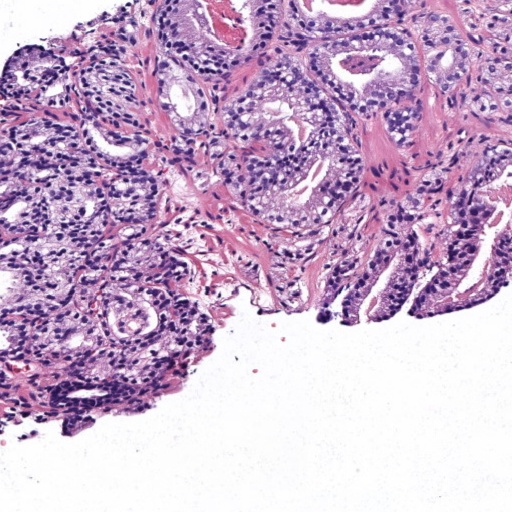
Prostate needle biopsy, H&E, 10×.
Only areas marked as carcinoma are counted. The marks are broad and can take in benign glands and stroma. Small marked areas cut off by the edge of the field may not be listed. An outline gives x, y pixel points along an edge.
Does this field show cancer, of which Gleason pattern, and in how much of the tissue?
Yes: adenocarcinoma of the prostate, Gleason pattern 4.
Pattern 4 in about 35% of the tissue.
No cribriform glands.
Pattern 4:
25,46 0,73 0,386 12,365 52,363 116,393 152,391 215,321 200,297 169,293 174,260 152,240 165,197 144,165 154,143 138,79 110,48
410,14 407,26 434,91 460,97 477,121 511,124 511,0 450,0 452,14 435,7